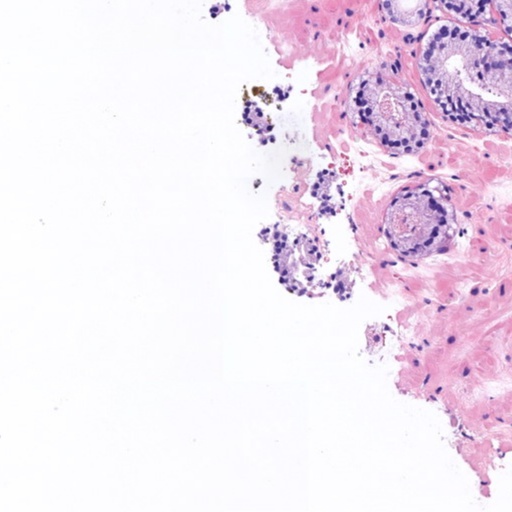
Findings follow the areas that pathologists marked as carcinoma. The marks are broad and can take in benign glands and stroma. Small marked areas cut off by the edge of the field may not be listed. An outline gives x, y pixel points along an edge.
H&E section of a prostate core biopsy.
Adenocarcinoma, Gleason pattern 3 in about 35% of the tissue.
Pattern 3:
511,0 370,0 382,41 357,61 351,82 373,164 367,224 392,265 431,257 448,240 442,175 429,159 433,124 511,144